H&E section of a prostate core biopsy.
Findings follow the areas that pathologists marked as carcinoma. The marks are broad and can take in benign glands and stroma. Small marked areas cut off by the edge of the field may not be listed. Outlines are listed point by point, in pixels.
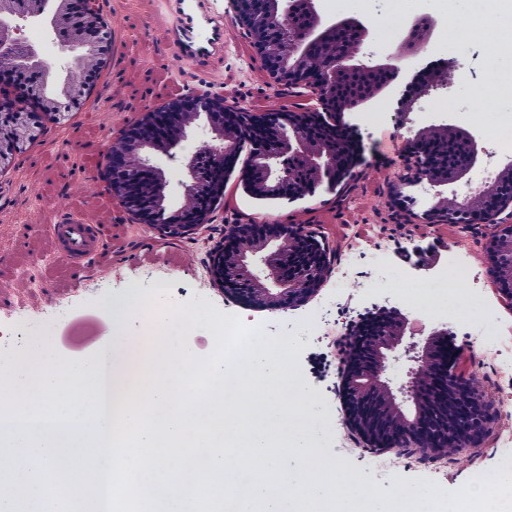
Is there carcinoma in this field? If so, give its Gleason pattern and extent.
Benign prostatic tissue; no carcinoma.